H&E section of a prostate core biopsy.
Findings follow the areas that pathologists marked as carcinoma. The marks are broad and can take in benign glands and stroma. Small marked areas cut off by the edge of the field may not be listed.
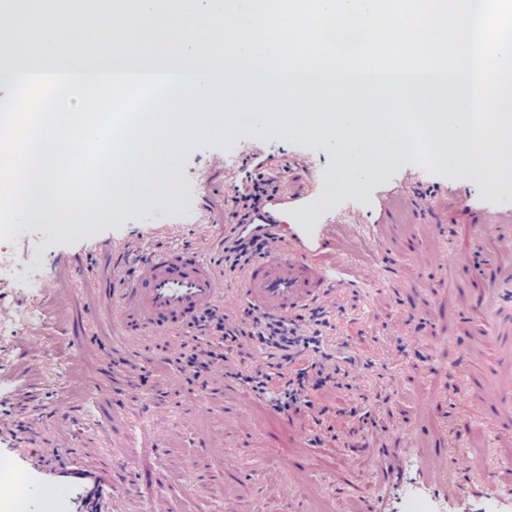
No carcinoma. Benign prostate.